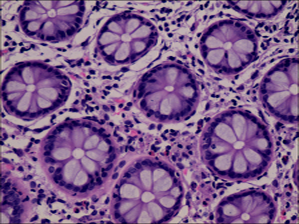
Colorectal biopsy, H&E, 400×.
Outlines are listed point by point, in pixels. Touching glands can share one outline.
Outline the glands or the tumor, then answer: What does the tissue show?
Crypts:
(42, 60) (17, 63) (0, 83) (0, 98) (4, 107) (25, 120) (43, 116) (61, 106) (70, 89) (68, 78)
(24, 0) (20, 23) (25, 33) (53, 42) (70, 39) (75, 34) (83, 14) (83, 0)
(69, 119) (49, 136) (44, 154) (57, 183) (75, 191) (84, 191) (100, 183) (115, 154) (108, 133) (98, 123) (82, 118)
(150, 21) (136, 14) (124, 12) (108, 19) (97, 37) (103, 58) (110, 64) (117, 65) (132, 62) (145, 54) (157, 37) (156, 29)
(164, 162) (146, 159) (125, 173) (115, 205) (115, 216) (121, 223) (160, 223) (178, 210) (183, 188)
(165, 61) (139, 79) (136, 93) (141, 106) (153, 117) (181, 119) (195, 109) (199, 88) (188, 68) (174, 61)
(232, 18) (210, 25) (201, 39) (203, 59) (218, 73) (235, 73) (244, 68) (256, 54) (253, 29)
(212, 117) (202, 128) (201, 158) (212, 172) (238, 180) (258, 176) (269, 167) (270, 143) (265, 124) (259, 118) (231, 110)
(276, 202) (265, 193) (249, 189) (239, 191) (221, 200) (214, 223) (272, 223)
(227, 0) (234, 9) (250, 18) (272, 17) (286, 3) (286, 0)
(287, 58) (265, 74) (261, 86) (269, 109) (282, 119) (298, 120) (298, 58)
Bland colorectal crypts without dysplasia.